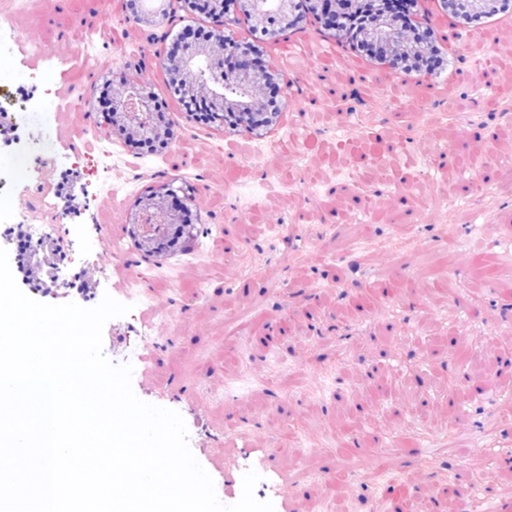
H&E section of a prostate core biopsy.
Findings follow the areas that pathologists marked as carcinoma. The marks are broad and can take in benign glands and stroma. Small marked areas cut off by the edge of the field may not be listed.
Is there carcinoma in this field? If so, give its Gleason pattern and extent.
Yes: adenocarcinoma of the prostate, Gleason pattern 3.
Pattern 3 in about 20% of the tissue.